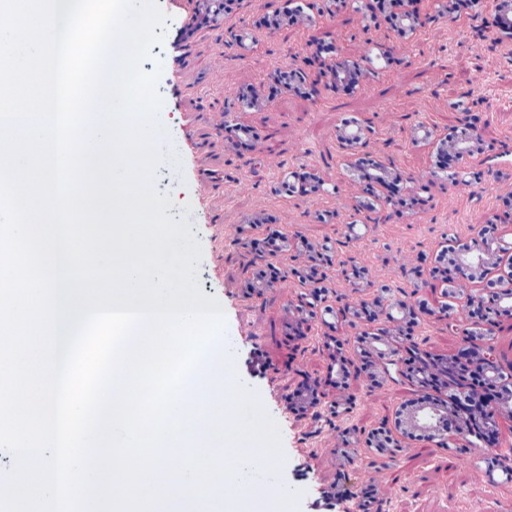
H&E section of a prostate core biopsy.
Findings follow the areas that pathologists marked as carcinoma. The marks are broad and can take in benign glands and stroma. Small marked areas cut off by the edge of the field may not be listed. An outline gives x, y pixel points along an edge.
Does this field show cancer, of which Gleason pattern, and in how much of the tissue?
Yes: adenocarcinoma, Gleason pattern 4.
Pattern 4 in nearly all of the tissue.
Pattern 4:
183,0 211,218 335,508 511,494 511,0